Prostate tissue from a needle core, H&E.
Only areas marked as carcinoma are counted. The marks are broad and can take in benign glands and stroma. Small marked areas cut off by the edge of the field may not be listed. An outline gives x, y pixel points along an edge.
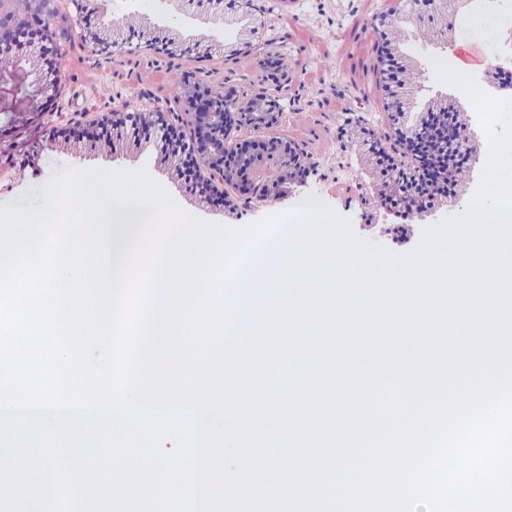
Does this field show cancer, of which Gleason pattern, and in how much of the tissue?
Yes: adenocarcinoma of the prostate, Gleason pattern 4.
Pattern 4 in under 5% of the tissue.
No cribriform glands.
Pattern 4:
25,0 28,17 49,31 61,42 62,47 70,47 73,42 74,46 77,45 77,22 72,17 75,11 72,0